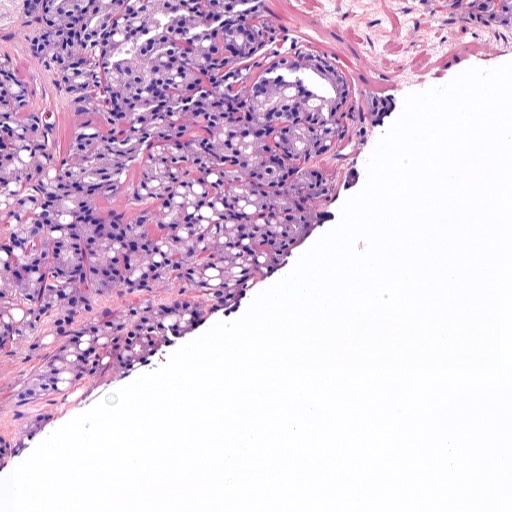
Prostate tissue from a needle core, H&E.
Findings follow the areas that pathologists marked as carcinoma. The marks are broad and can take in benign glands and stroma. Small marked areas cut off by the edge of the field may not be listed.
Diagnosis: prostatic adenocarcinoma
Gleason pattern 4: about 85% of the tissue